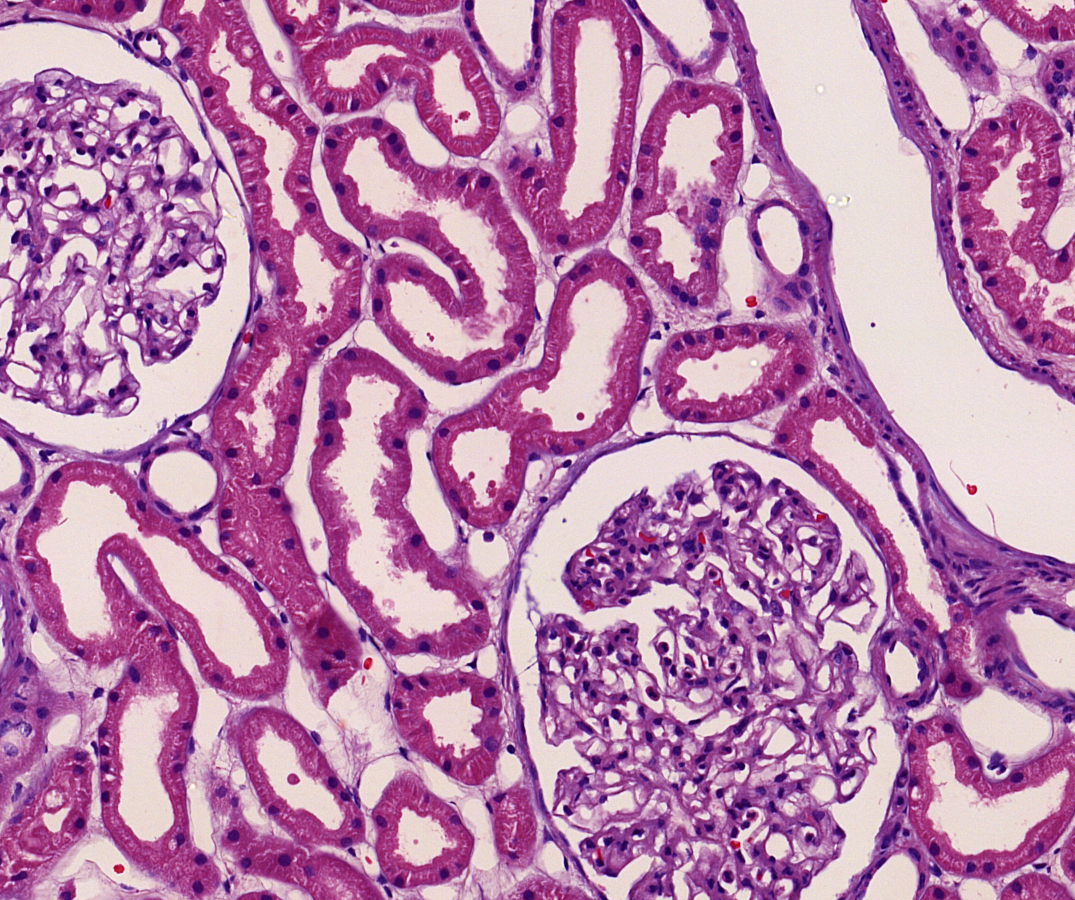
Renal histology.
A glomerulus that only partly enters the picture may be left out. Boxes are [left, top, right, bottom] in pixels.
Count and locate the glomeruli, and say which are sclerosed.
2 glomeruli, none sclerosed.
Normal:
- [0, 0, 261, 484] (cut by the edge)
- [490, 422, 924, 899] (cut by the edge)